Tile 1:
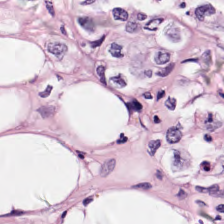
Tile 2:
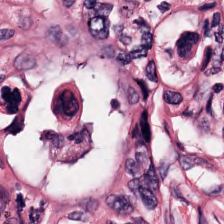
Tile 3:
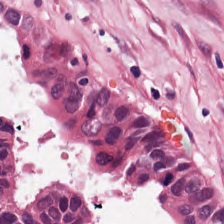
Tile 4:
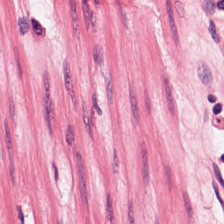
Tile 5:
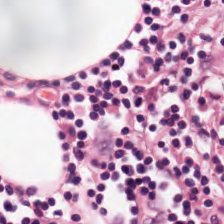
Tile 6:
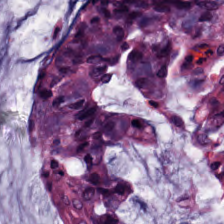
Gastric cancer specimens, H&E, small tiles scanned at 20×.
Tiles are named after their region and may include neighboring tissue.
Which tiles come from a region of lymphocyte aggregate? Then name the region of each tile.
Tile 5.
Tile 1: adipose tissue.
Tile 2: tumor epithelium.
Tile 3: tumor epithelium.
Tile 4: smooth muscle.
Tile 5: lymphocyte aggregate.
Tile 6: tumor epithelium.